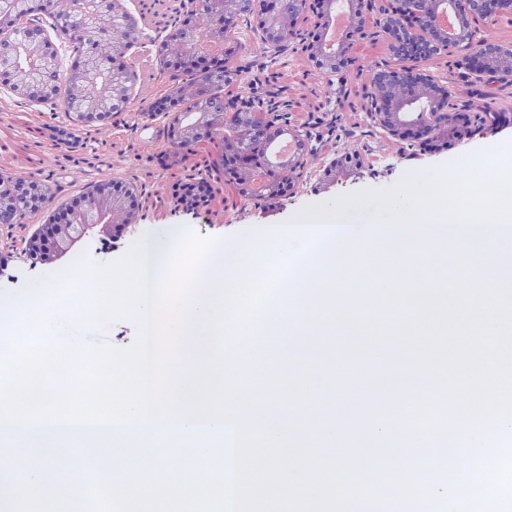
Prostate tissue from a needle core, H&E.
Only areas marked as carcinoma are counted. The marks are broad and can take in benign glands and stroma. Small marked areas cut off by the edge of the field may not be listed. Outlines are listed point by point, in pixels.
Prostatic adenocarcinoma, Gleason pattern 3 in nearly all of the tissue.
Pattern 3:
0,278 180,213 188,181 260,214 405,137 511,121 478,87 511,79 490,30 511,0 0,0